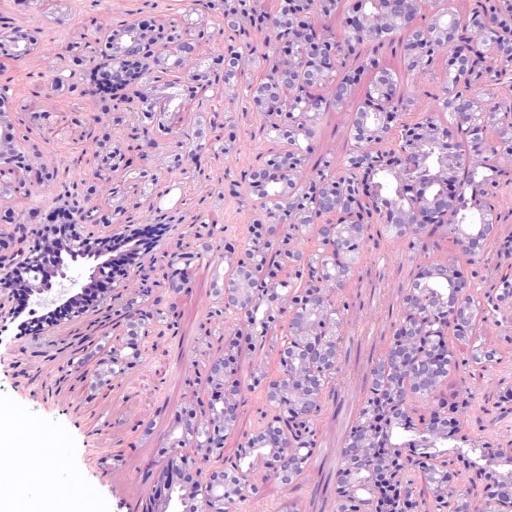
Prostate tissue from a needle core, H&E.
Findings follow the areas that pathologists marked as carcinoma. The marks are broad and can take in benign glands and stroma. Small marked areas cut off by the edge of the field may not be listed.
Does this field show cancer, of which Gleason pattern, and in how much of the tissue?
Yes: prostatic adenocarcinoma, Gleason pattern 4.
Pattern 4 in about 90% of the tissue.
Cribriform pattern: absent.